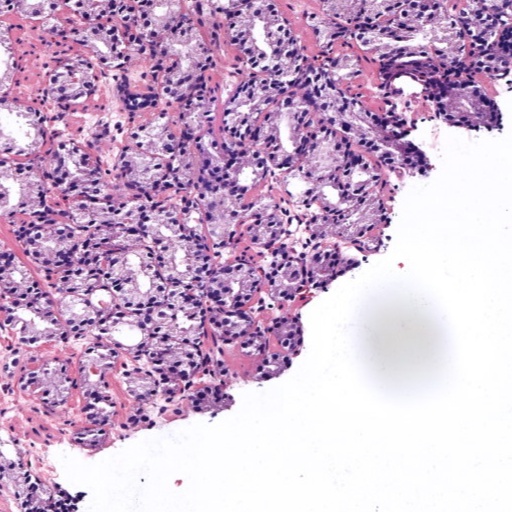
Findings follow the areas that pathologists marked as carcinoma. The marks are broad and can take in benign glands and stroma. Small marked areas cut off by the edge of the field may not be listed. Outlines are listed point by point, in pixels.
Prostate needle biopsy, H&E, 10×.
Diagnosis: adenocarcinoma
Gleason pattern 4: nearly all of the tissue
No cribriform glands.
Pattern 4:
0,511 52,448 229,372 428,155 420,126 455,130 511,61 511,0 0,0 0,113 23,121 0,125